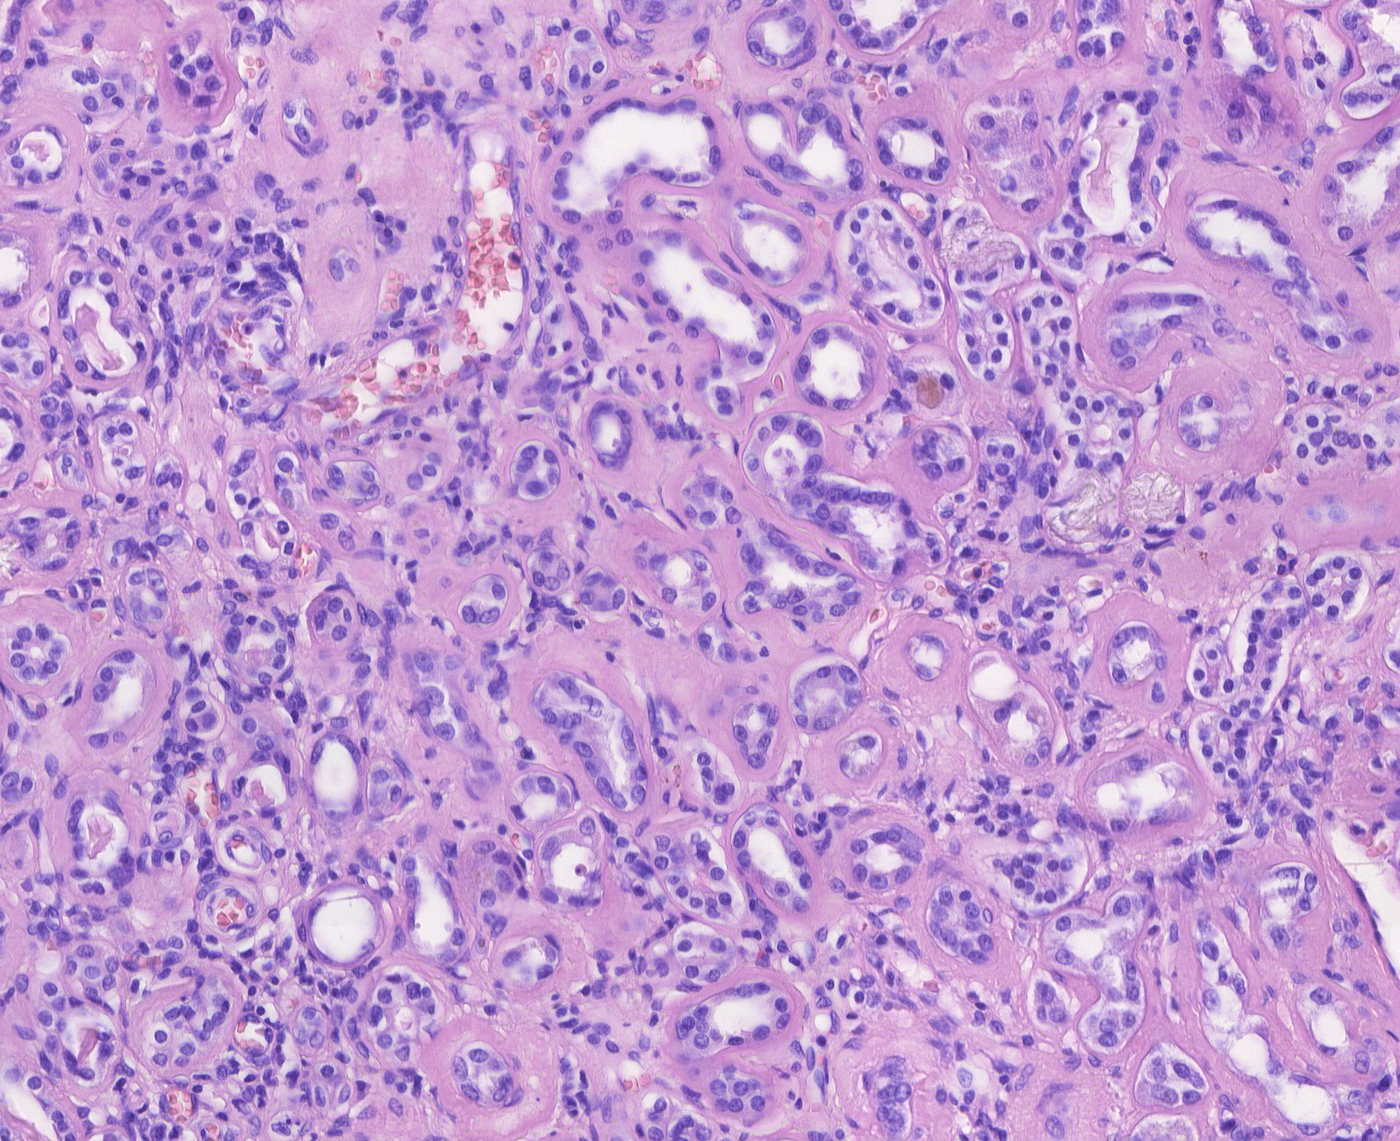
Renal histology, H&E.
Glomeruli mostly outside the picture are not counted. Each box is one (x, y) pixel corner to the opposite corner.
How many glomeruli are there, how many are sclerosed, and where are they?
None lies fully inside this field.